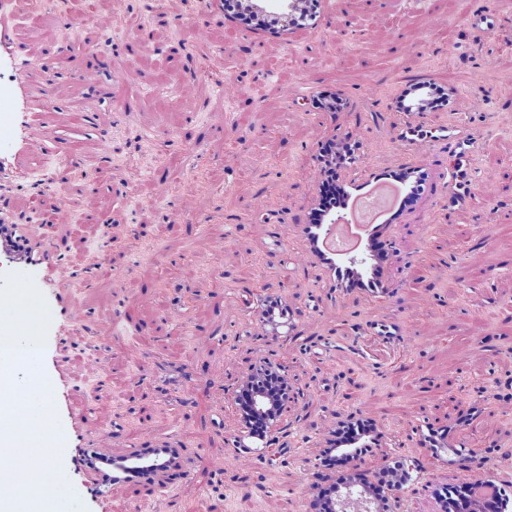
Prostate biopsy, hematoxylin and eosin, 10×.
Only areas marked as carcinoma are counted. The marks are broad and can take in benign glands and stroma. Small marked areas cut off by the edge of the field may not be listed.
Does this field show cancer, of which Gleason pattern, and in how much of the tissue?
No carcinoma. Benign prostate.